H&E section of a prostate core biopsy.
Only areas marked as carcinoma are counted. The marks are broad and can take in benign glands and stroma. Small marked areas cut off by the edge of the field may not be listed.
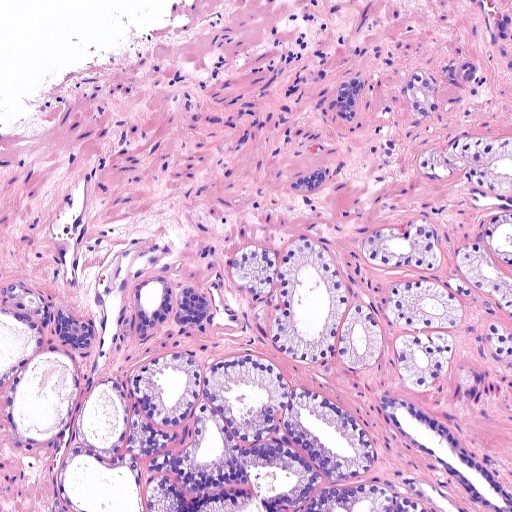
Prostatic adenocarcinoma, Gleason pattern 3 in about 35% of the tissue.